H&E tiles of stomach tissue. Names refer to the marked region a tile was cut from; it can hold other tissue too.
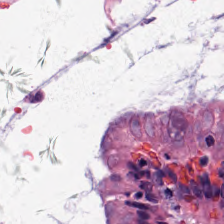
Tissue class: mucin.
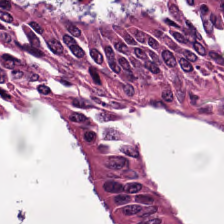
Tissue class: tumor epithelium.
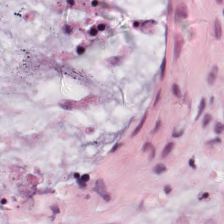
Tissue class: mucin.
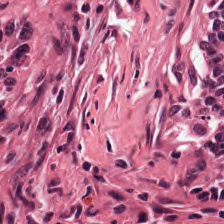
Tissue class: stroma.